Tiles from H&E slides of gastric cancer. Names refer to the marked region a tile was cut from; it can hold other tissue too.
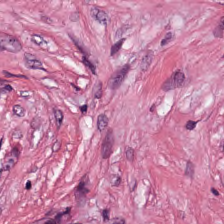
Tissue class: stroma.
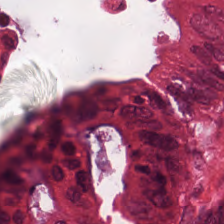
Tissue class: tumor epithelium.
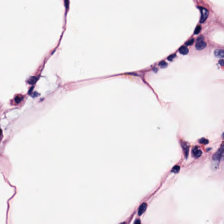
Tissue class: adipose tissue.
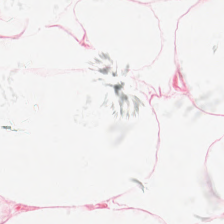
Tissue class: adipose tissue.